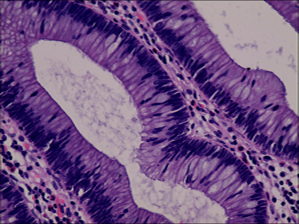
H&E section of a colorectal biopsy at high power.
The findings are those of low-grade intraepithelial neoplasia.